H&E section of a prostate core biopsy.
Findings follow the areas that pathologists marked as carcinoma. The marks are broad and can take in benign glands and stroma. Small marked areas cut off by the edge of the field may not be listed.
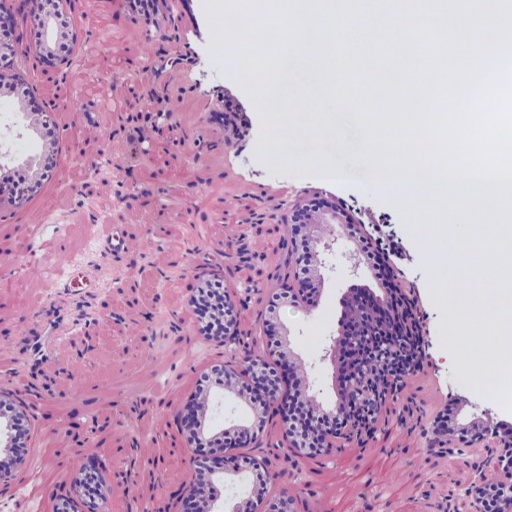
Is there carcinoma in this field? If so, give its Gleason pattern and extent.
Benign prostatic tissue; no carcinoma.